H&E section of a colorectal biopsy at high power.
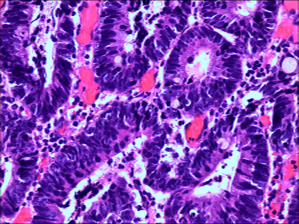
Diagnosis: adenocarcinoma.